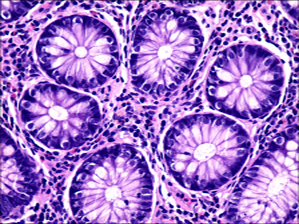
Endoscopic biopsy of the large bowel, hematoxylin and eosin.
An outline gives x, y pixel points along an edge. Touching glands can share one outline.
Findings: bland colorectal crypts without dysplasia.
Glands:
0,126 0,217 5,217 15,206 30,201 40,181 32,158
25,91 19,103 20,116 27,130 46,145 68,149 96,133 100,113 90,96 47,82
45,27 36,51 40,67 52,78 68,86 95,87 115,71 118,61 115,38 102,22 89,16 71,15
131,144 101,149 79,167 70,188 71,209 78,223 140,223 150,210 150,173
172,7 147,11 135,28 130,68 132,82 140,89 171,91 195,66 203,37 193,17
240,125 211,113 176,121 163,140 169,172 181,185 194,190 225,183 248,154 248,135
233,45 222,51 211,67 207,98 220,111 240,118 261,115 278,102 282,63 278,56 259,45
298,130 283,131 244,172 228,203 230,223 292,222 298,205